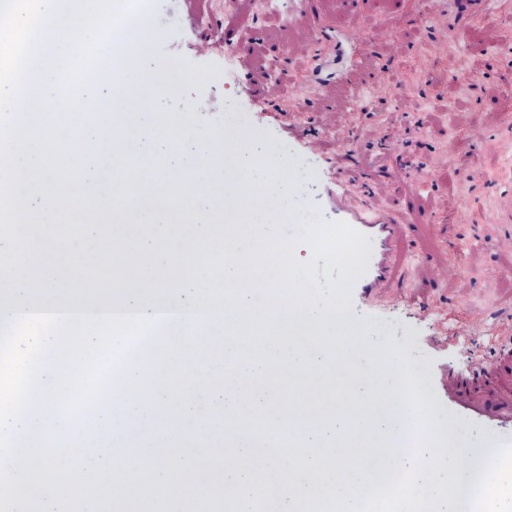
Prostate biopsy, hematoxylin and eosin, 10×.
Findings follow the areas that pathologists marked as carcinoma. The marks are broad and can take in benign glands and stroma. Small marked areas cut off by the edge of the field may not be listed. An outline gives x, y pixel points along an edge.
Benign prostatic tissue; no carcinoma.